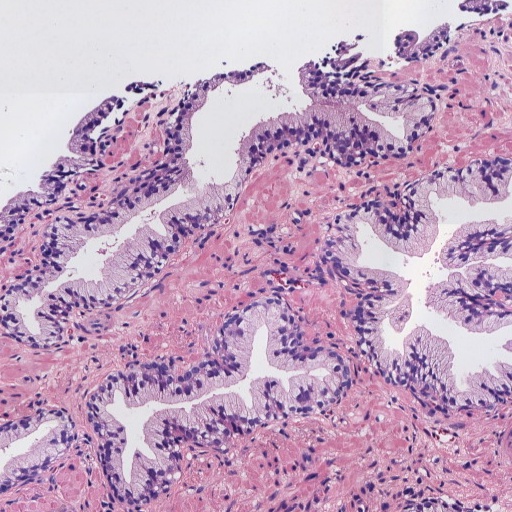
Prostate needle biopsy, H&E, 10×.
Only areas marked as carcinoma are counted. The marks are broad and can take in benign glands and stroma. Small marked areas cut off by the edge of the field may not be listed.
No carcinoma. Benign prostate.